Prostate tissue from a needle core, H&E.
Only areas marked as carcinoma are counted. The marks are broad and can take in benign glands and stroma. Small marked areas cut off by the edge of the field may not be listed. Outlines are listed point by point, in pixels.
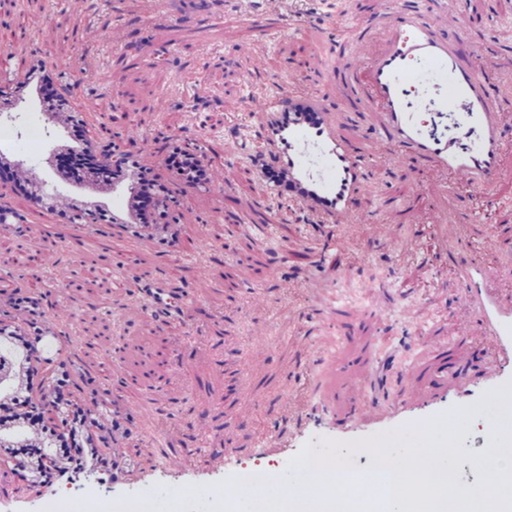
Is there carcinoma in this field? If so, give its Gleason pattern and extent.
Yes: adenocarcinoma of the prostate, Gleason pattern 4.
Pattern 4 in under 5% of the tissue.
Pattern 4:
0,326 0,484 13,491 35,491 90,473 97,455 88,431 75,424 53,424 37,403 39,377 59,371 61,344